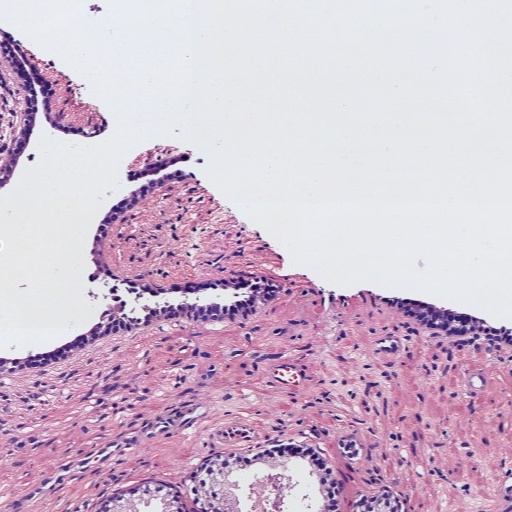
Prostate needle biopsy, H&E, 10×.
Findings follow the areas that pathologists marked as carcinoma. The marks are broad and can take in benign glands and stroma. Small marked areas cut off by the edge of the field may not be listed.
Benign prostatic tissue; no carcinoma.